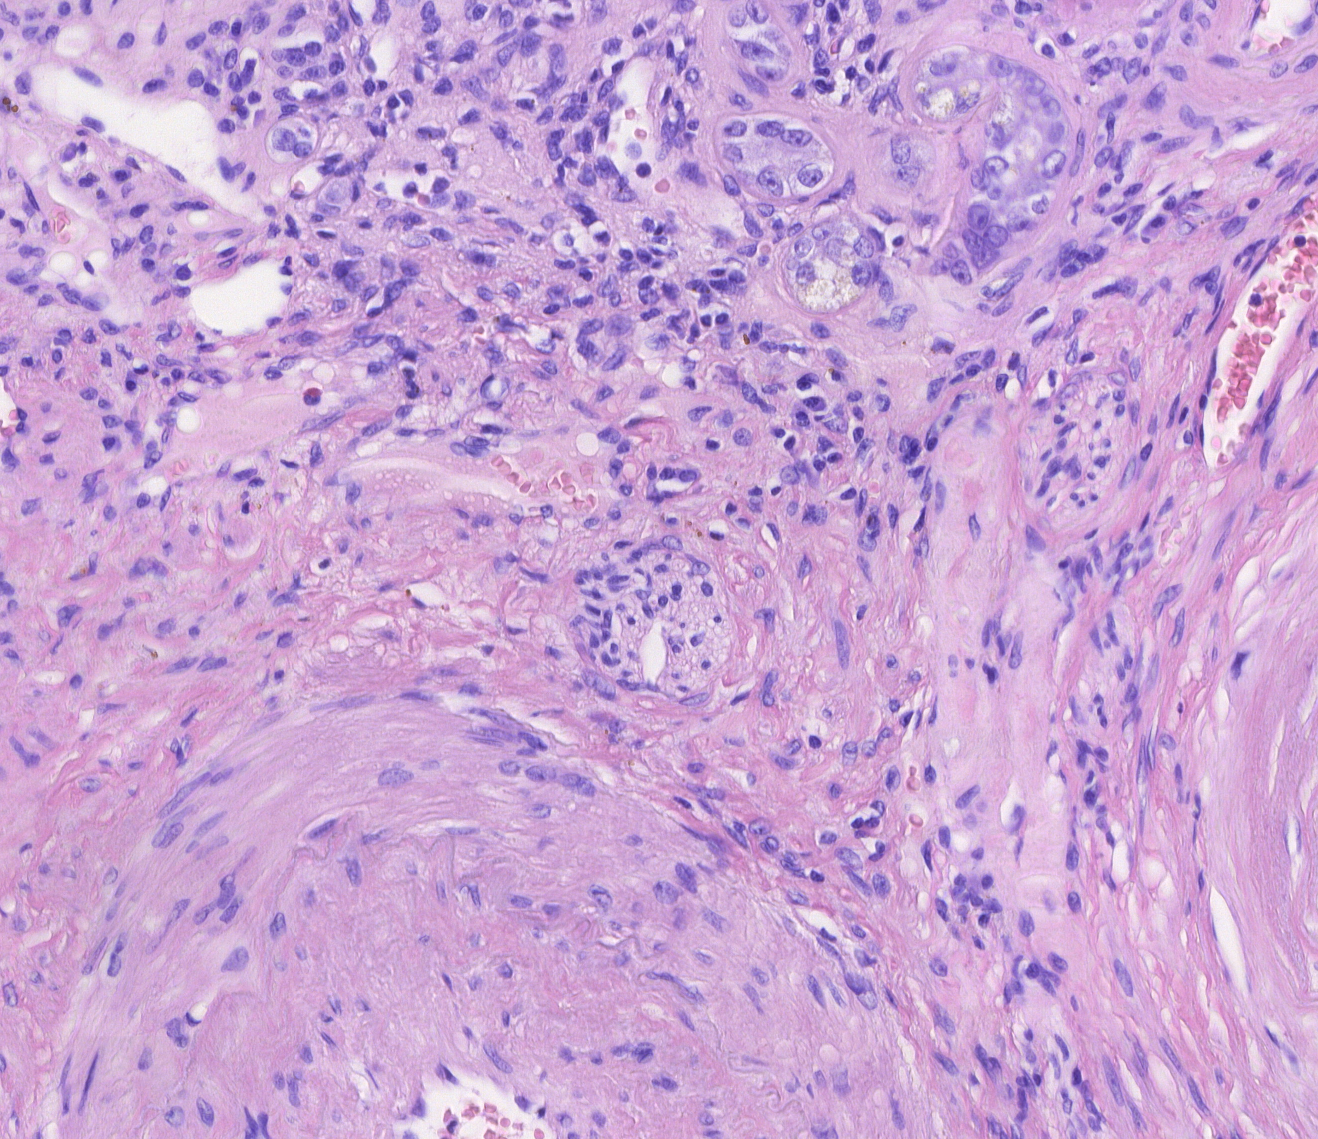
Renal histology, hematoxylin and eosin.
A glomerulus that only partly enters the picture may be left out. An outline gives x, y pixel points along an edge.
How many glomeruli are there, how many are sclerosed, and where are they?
This field holds no glomerulus.